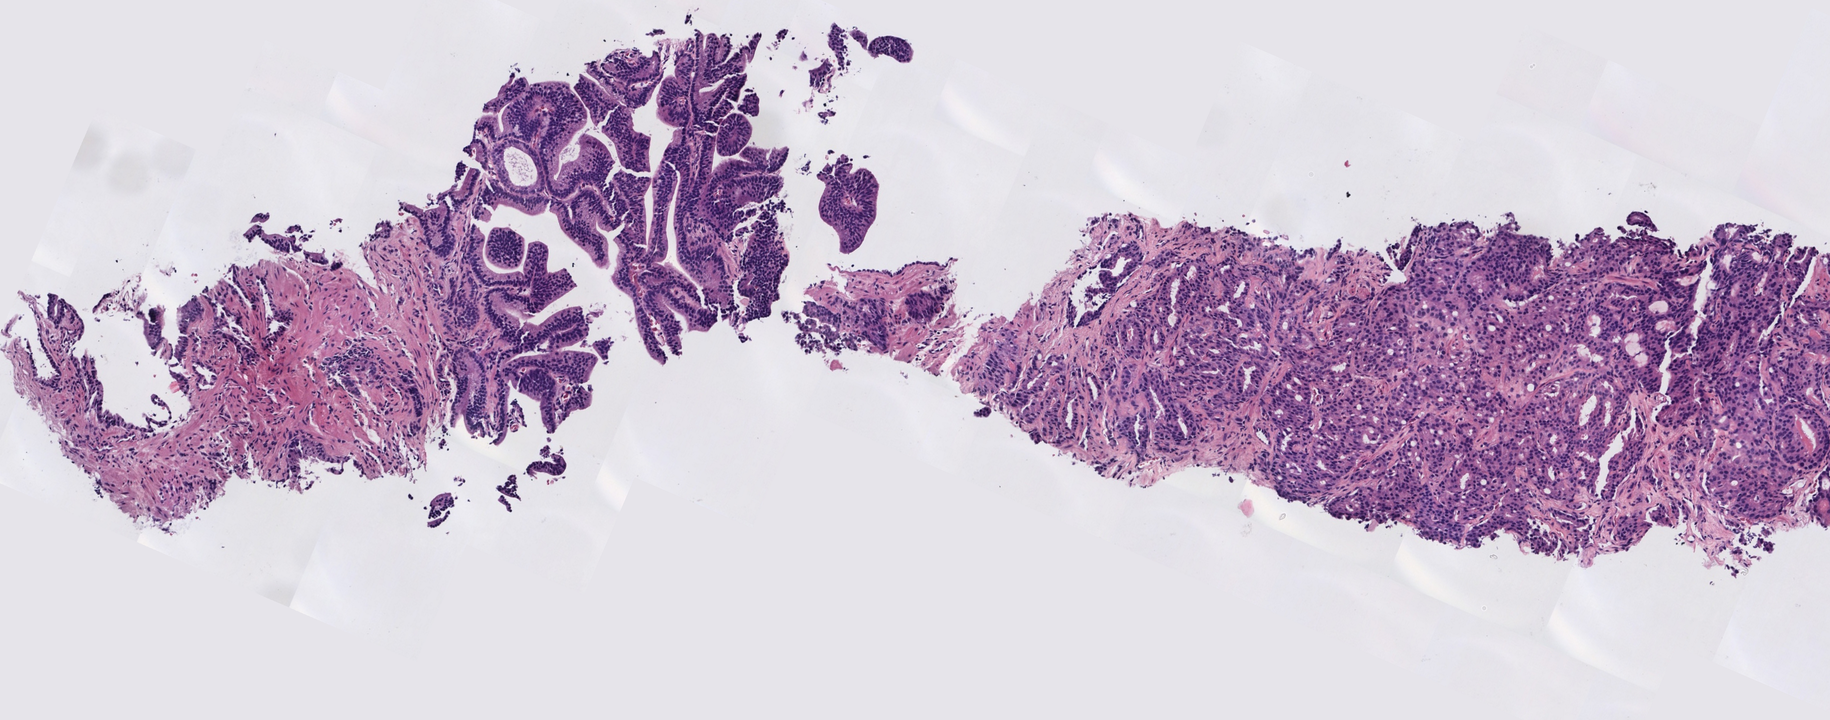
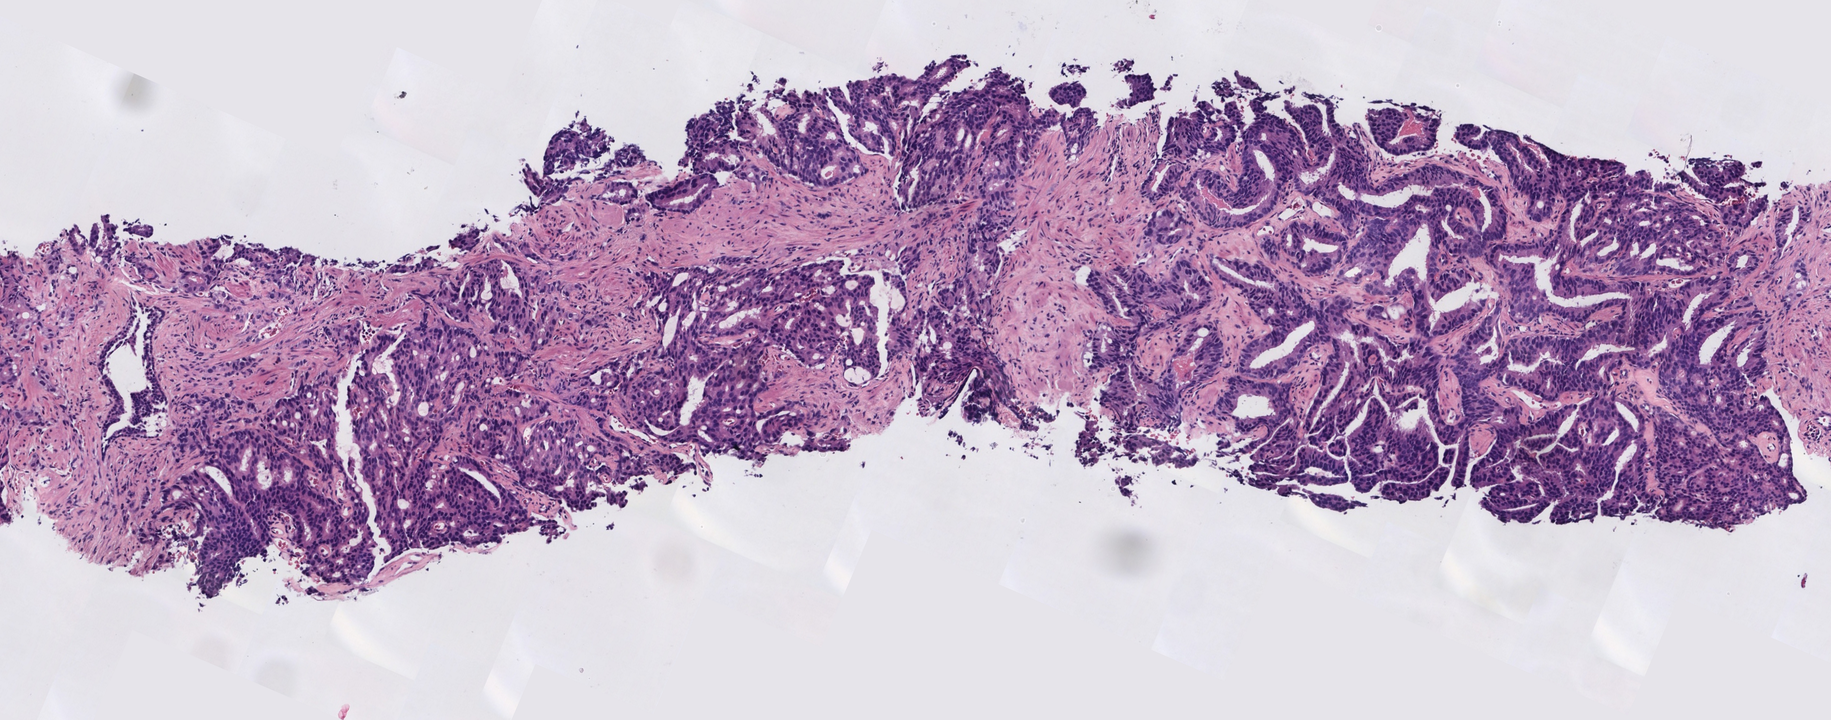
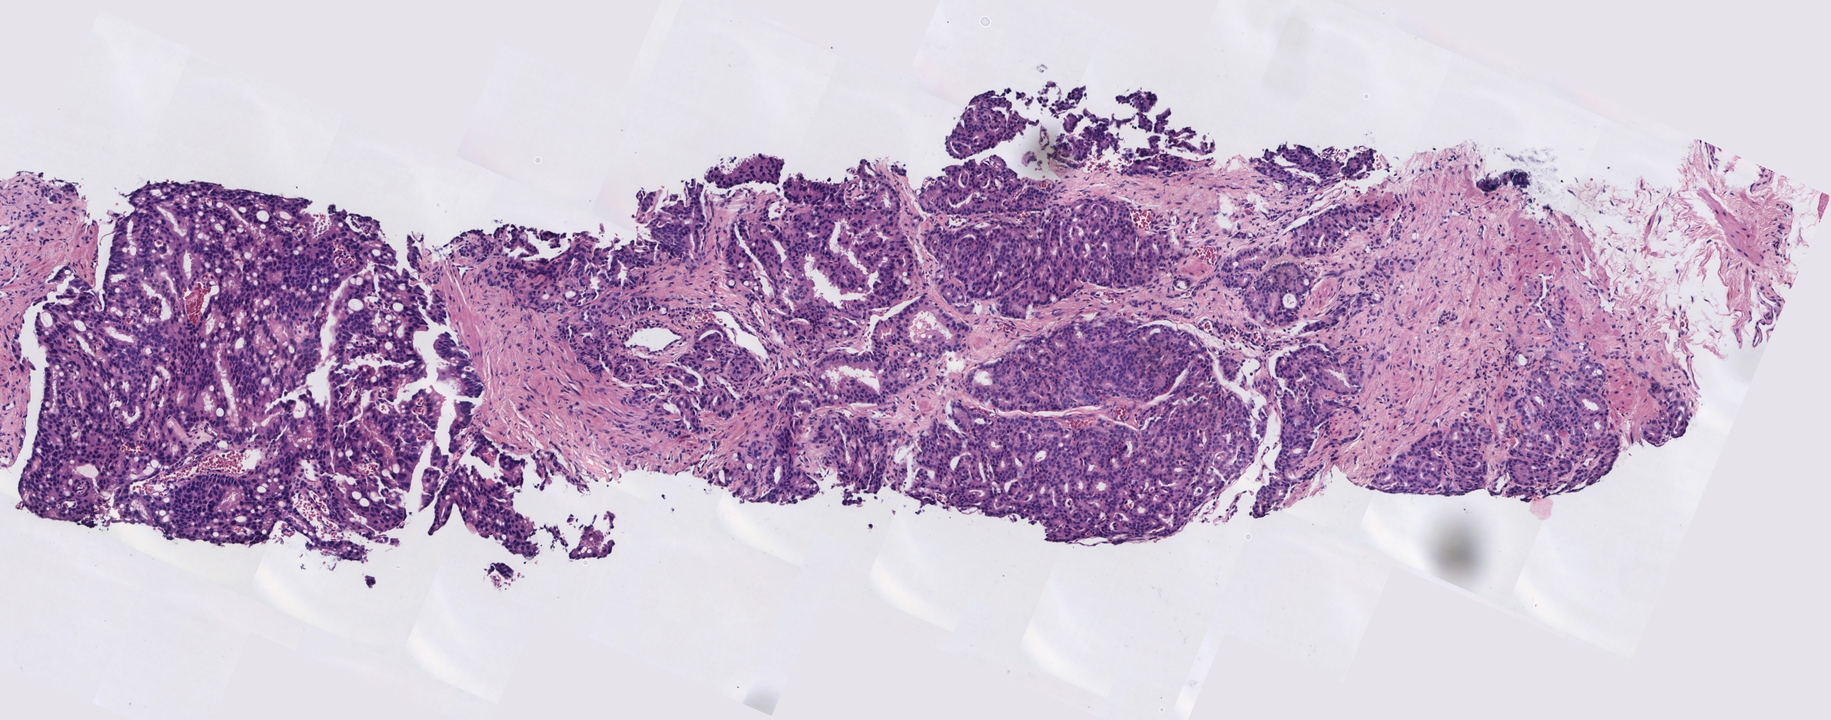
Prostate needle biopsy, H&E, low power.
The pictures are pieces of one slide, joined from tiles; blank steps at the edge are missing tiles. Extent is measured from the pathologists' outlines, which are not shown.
Prostatic adenocarcinoma, Gleason score 4+5=9, grade group 5.
Carcinoma involves about 65% of the tissue.
Cribriform pattern 4 is present.